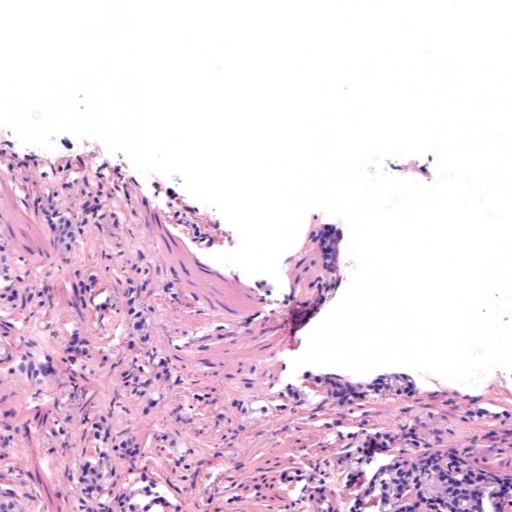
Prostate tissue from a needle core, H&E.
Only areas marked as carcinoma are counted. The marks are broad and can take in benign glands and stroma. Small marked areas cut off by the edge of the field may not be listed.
Diagnosis: adenocarcinoma
Gleason pattern 4: under 5% of the tissue
No cribriform glands.